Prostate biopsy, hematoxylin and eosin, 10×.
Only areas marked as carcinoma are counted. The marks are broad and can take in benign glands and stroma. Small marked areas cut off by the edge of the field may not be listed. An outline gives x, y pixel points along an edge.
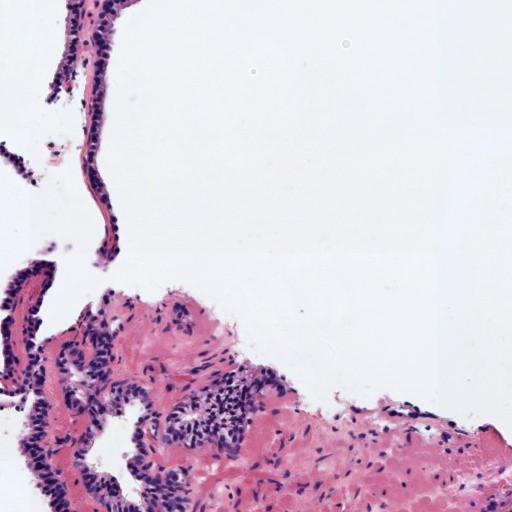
No carcinoma. Benign prostate.